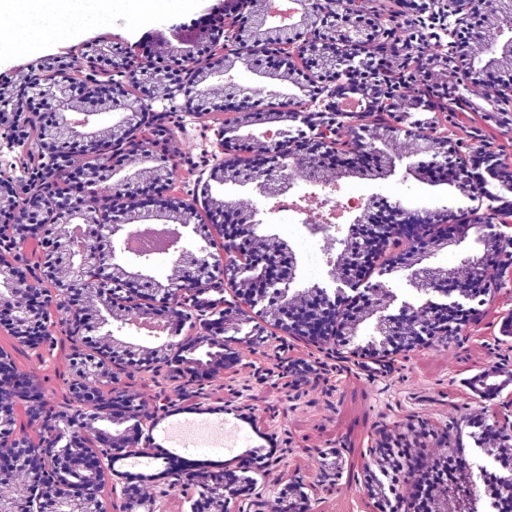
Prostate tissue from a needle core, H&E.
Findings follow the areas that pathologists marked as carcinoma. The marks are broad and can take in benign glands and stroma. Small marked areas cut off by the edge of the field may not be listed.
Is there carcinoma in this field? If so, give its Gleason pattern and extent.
Yes: prostatic adenocarcinoma, Gleason pattern 4.
Pattern 4 in about 5% of the tissue.
No cribriform glands.